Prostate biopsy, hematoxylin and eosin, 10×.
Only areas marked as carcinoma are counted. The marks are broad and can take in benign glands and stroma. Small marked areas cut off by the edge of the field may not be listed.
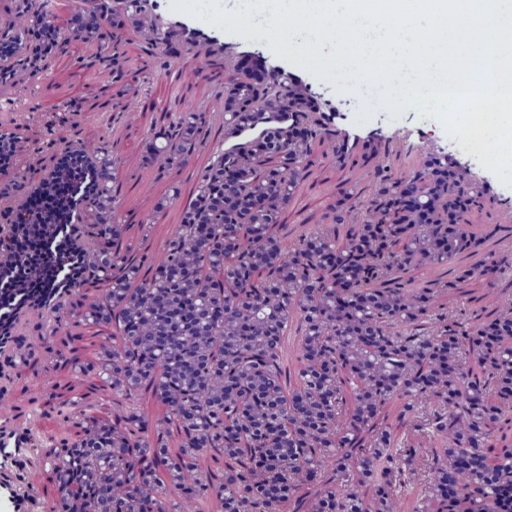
Diagnosis: adenocarcinoma of the prostate
Gleason pattern 5: about 55% of the tissue